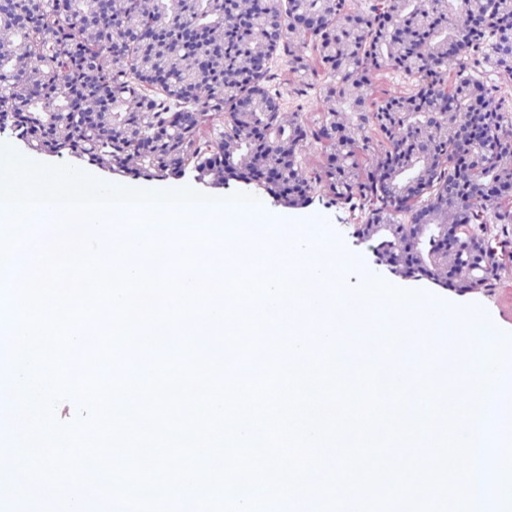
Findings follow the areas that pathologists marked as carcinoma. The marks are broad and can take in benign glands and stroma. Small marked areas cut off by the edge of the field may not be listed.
Prostate needle biopsy, H&E, 10×.
Adenocarcinoma of the prostate, Gleason pattern 4 in nearly all of the tissue.
No cribriform glands.